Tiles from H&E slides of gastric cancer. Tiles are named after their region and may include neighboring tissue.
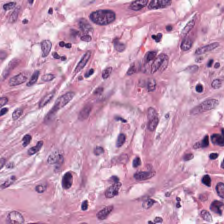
Region of stroma.
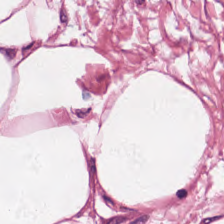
Region of adipose tissue.
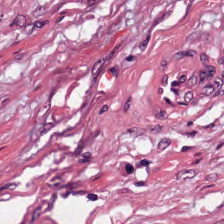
Region of stroma.
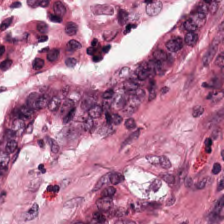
Region of tumor epithelium.